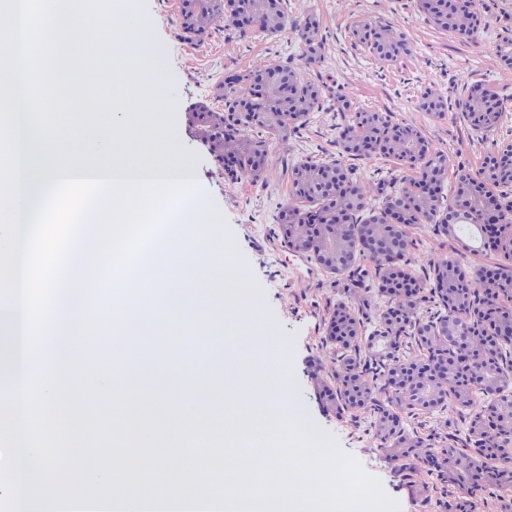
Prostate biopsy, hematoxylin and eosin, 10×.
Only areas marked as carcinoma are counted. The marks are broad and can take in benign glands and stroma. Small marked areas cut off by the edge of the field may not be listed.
Adenocarcinoma of the prostate, Gleason pattern 4 in nearly all of the tissue.